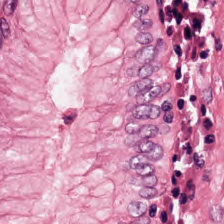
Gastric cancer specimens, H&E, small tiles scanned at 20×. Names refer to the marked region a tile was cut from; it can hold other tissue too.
Normal mucosa.
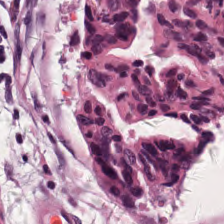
Tumor epithelium.
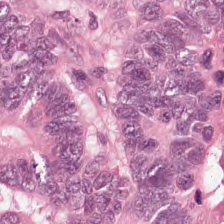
Tumor epithelium.
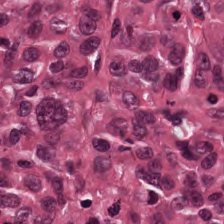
Tumor epithelium.